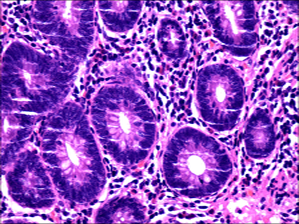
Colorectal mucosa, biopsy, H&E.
Diagnosis: low-grade intraepithelial neoplasia.